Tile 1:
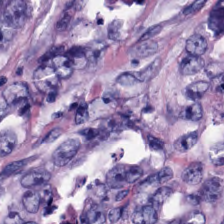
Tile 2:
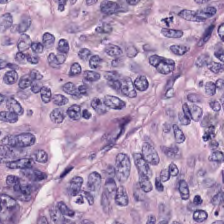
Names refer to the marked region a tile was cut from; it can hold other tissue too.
Stomach tissue of gastric cancer patients, hematoxylin and eosin.
Tile 1: tumor epithelium.
Tile 2: tumor epithelium.